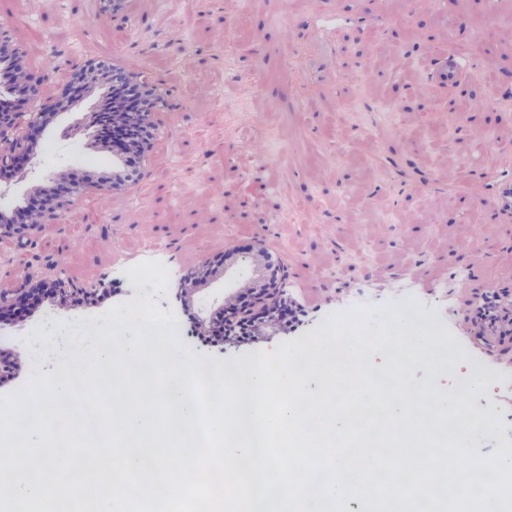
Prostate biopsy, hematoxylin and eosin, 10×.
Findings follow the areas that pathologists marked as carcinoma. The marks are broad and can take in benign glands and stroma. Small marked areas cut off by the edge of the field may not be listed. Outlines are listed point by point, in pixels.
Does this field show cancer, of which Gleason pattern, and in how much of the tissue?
Benign prostatic tissue; no carcinoma.